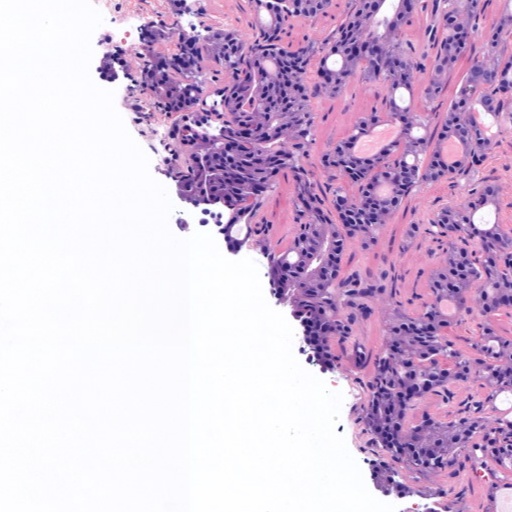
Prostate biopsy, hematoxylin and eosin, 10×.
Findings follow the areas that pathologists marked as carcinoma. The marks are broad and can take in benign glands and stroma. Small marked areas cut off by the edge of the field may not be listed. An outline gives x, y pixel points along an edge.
Adenocarcinoma, Gleason pattern 4 in nearly all of the tissue.
Pattern 4:
162,6 130,34 128,94 166,180 253,219 384,471 428,511 502,511 511,0 198,0 207,23